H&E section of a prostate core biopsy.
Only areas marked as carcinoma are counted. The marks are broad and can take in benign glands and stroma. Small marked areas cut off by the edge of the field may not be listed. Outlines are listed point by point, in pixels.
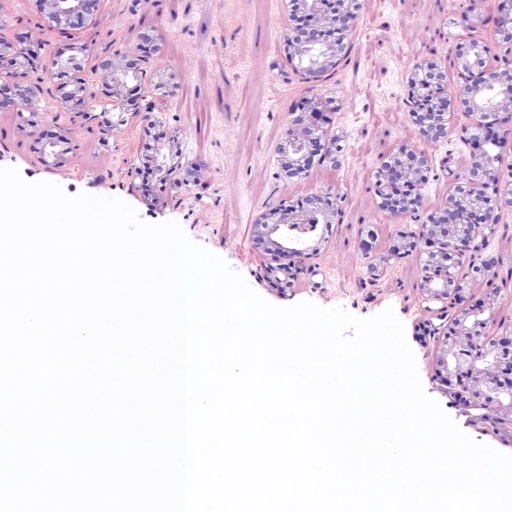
Adenocarcinoma, Gleason pattern 4 in about 60% and pattern 3 in under 5% of the tissue.
Pattern 4:
(0, 0) (0, 144) (8, 152) (29, 152) (57, 117) (103, 161) (119, 161) (132, 144) (136, 198) (157, 218) (176, 215) (225, 183) (225, 164) (192, 151) (185, 116) (194, 75) (182, 63) (160, 65) (165, 34) (145, 27) (102, 48) (68, 44) (40, 31) (15, 0)
(271, 0) (287, 76) (335, 86) (362, 134) (378, 206) (352, 294) (394, 289) (433, 395) (511, 450) (511, 127) (458, 124) (444, 59) (464, 39) (511, 48) (511, 0)
Pattern 3:
(23, 0) (40, 26) (63, 35) (90, 31) (106, 7) (106, 0)
(453, 46) (451, 65) (462, 89) (458, 106) (464, 129) (496, 129) (511, 122) (511, 53) (496, 53) (472, 40)